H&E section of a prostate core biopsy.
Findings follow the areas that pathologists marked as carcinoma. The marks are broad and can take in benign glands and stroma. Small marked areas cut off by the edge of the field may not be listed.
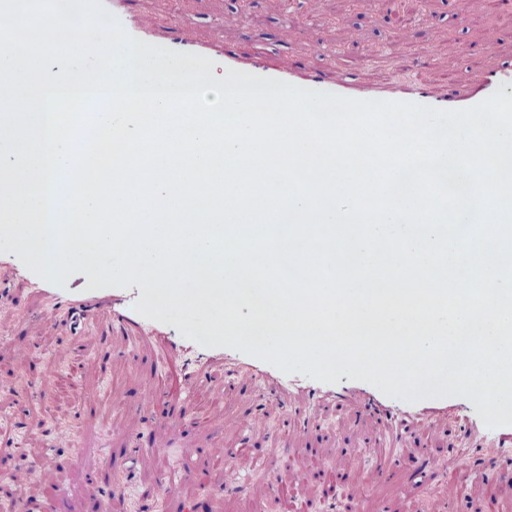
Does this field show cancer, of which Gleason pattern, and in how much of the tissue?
No carcinoma. Benign prostate.